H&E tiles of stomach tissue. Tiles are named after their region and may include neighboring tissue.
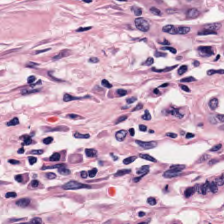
Region of stroma.
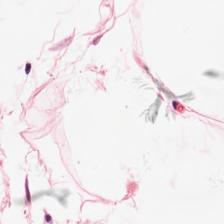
Region of adipose tissue.
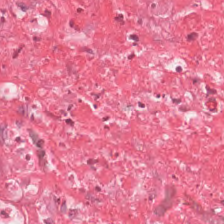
Region of debris.
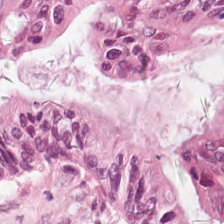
Region of tumor epithelium.
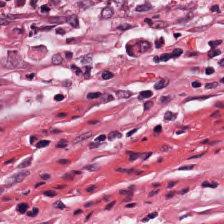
Region of stroma.
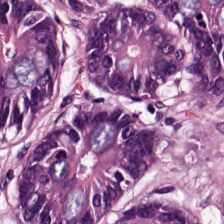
Region of tumor epithelium.